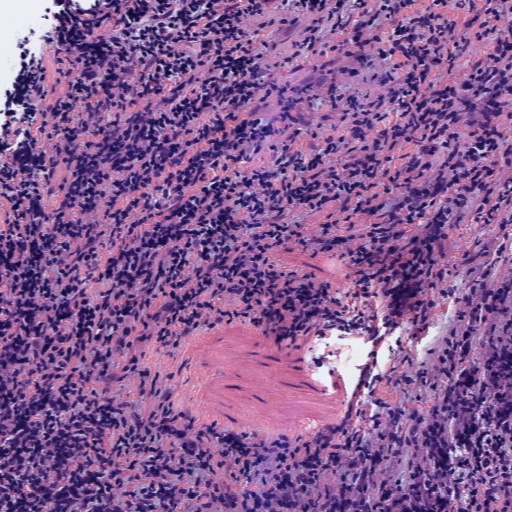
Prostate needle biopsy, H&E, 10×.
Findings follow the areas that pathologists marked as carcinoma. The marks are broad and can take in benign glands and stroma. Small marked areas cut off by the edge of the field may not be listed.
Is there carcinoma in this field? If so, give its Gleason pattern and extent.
Yes: adenocarcinoma, Gleason pattern 5.
Pattern 5 in about 60% of the tissue.